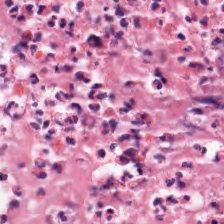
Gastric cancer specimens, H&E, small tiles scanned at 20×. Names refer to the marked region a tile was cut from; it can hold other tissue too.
Debris.
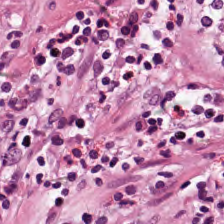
Stroma.